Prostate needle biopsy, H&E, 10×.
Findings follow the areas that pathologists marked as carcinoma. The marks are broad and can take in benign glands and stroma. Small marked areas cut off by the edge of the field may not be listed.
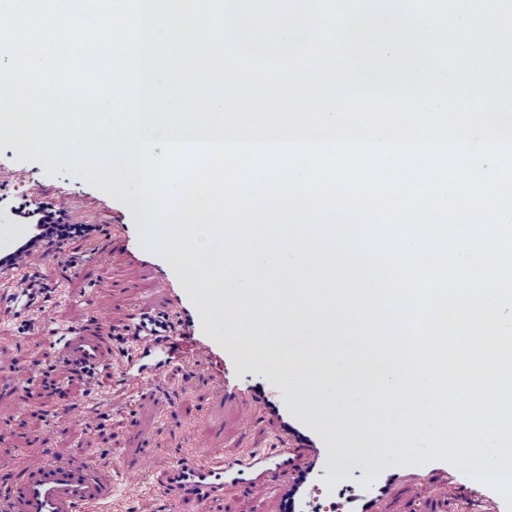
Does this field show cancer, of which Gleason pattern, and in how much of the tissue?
No carcinoma. Benign prostate.